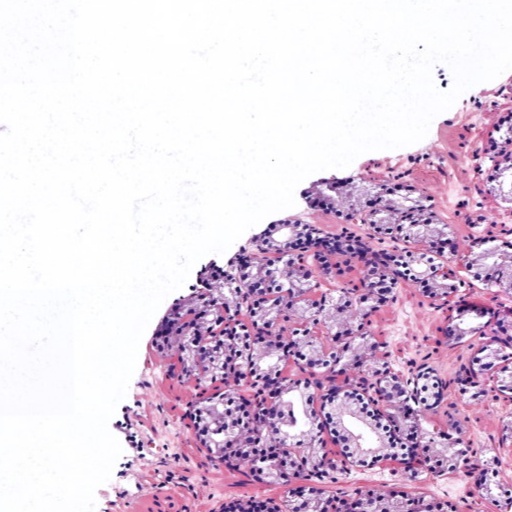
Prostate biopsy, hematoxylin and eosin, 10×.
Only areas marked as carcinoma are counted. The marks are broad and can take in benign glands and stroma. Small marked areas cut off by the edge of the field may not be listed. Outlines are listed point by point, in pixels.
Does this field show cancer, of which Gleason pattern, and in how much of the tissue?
Yes: adenocarcinoma of the prostate, Gleason pattern 4.
Pattern 4 in nearly all of the tissue.
Pattern 4:
(511, 72) (424, 145) (318, 187) (176, 318) (155, 423) (202, 472) (297, 511) (511, 511)